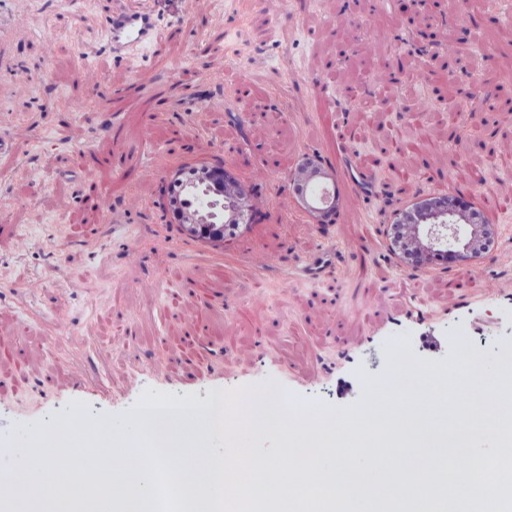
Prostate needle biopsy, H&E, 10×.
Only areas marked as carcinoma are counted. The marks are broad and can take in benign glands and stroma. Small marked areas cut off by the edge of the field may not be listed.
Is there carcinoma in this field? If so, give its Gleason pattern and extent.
Yes: prostatic adenocarcinoma, Gleason pattern 3.
Pattern 3 in about 10% of the tissue.